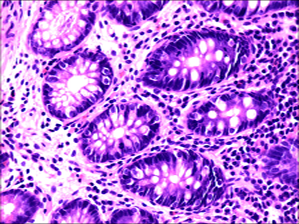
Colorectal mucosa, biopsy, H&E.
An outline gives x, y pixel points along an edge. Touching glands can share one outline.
Crypts:
(0, 223) (23, 223) (42, 204) (29, 192) (20, 190) (2, 192) (0, 194)
(97, 2) (47, 0) (30, 37) (34, 51) (52, 57) (79, 43) (94, 21)
(102, 53) (76, 53) (59, 62) (48, 73) (43, 86) (44, 107) (62, 120) (81, 112) (101, 97) (112, 78)
(102, 223) (94, 207) (80, 198) (62, 207) (48, 223)
(156, 112) (147, 105) (135, 103) (109, 108) (90, 123) (79, 138) (79, 145) (94, 161) (136, 152) (158, 133)
(104, 8) (111, 18) (132, 26) (159, 10) (168, 0) (105, 0)
(111, 218) (111, 223) (157, 223) (148, 212) (137, 208) (122, 209)
(120, 175) (123, 188) (162, 205) (197, 209) (223, 192) (221, 171) (191, 150) (162, 150) (133, 162)
(247, 42) (223, 31) (192, 32) (154, 51) (143, 84) (180, 90) (207, 86) (237, 71) (241, 56) (249, 52)
(271, 99) (244, 92) (214, 96) (187, 115) (188, 126) (202, 135) (229, 135) (255, 127) (267, 114)
(293, 132) (272, 145) (263, 161) (266, 164) (266, 175) (271, 180) (298, 188) (298, 132)
Findings: benign colorectal glands without dysplasia.